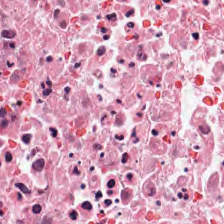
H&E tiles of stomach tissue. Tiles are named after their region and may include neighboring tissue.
Debris.
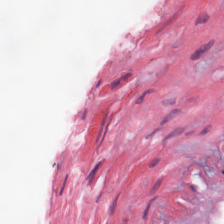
Muscle.
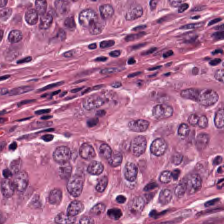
Tumor epithelium.
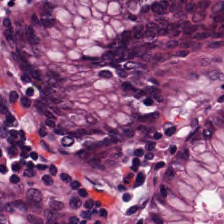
Normal mucosa.